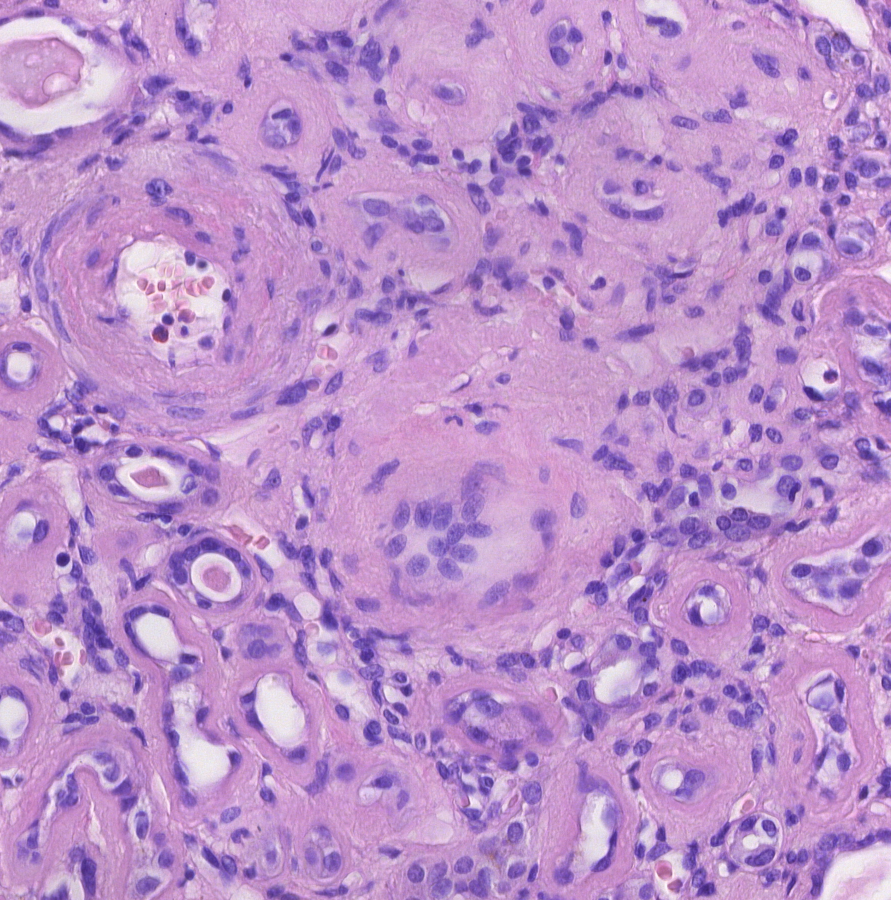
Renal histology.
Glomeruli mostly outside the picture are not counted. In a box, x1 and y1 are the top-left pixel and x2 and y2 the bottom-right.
No glomeruli in this field.